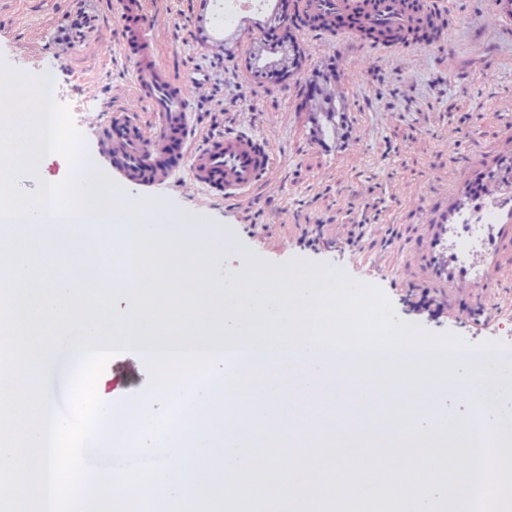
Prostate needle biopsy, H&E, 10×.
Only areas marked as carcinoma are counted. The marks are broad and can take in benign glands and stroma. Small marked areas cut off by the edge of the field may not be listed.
Adenocarcinoma of the prostate, Gleason pattern 3 in about 15% of the tissue.